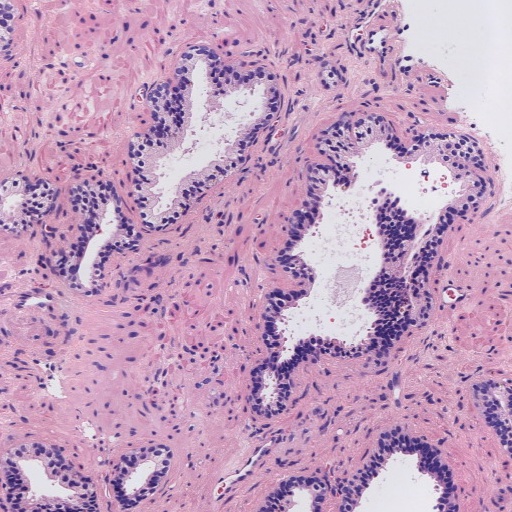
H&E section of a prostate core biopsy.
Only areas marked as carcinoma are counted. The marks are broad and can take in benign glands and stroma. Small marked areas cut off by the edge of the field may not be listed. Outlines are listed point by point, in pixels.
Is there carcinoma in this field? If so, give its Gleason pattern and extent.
Benign prostatic tissue; no carcinoma.